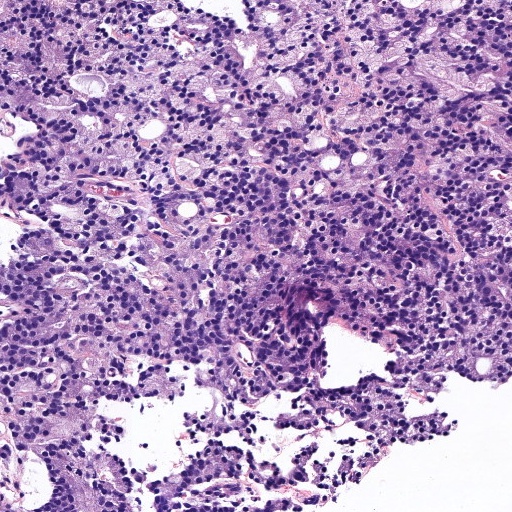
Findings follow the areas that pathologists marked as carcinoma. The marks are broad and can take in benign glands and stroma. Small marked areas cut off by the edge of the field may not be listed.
Prostate needle biopsy, H&E, 10×.
Adenocarcinoma, Gleason pattern 4 in about 75% of the tissue.
There is a cribriform component.